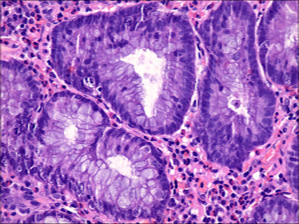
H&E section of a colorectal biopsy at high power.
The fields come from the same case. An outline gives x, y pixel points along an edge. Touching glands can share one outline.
Epithelium in the picture above:
0,61 0,165 67,183 116,218 152,218 165,209 169,188 159,149 112,126 93,101 68,90 42,102 30,66
78,222 72,220 68,216 62,213 57,214 54,211 45,212 40,215 31,215 26,220 23,221 23,223 78,223
53,28 50,60 67,83 82,92 97,88 128,125 171,134 179,128 195,82 194,38 186,20 149,3 111,16 77,15
222,0 197,31 209,64 202,81 200,119 192,130 208,159 240,170 249,151 264,144 271,134 275,95 259,74 254,52 255,15 244,0
298,204 287,197 272,197 253,209 246,223 298,223
273,0 259,23 264,70 277,83 289,80 298,84 298,2
298,132 296,133 294,143 288,152 290,159 285,172 287,183 296,194 298,193
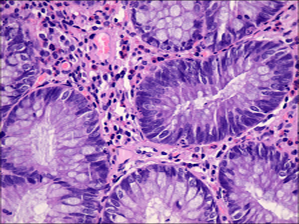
Epithelium in the picture above:
0,26 0,116 18,99 33,74 28,60 32,50 19,28
82,95 43,88 11,111 0,132 0,167 14,174 0,175 2,223 94,223 95,194 110,163 97,114
103,222 220,223 207,187 169,165 132,173 108,199
131,18 149,43 184,50 194,38 201,37 200,18 204,16 210,30 206,36 211,41 209,48 213,49 268,19 283,0 135,0
290,54 272,42 246,41 202,63 170,61 139,84 142,130 164,143 208,143 251,125 284,98
233,147 219,165 219,181 234,223 298,223 298,162 291,162 286,154 281,158 272,145 249,142 244,149
Impression: low-grade intraepithelial neoplasia.